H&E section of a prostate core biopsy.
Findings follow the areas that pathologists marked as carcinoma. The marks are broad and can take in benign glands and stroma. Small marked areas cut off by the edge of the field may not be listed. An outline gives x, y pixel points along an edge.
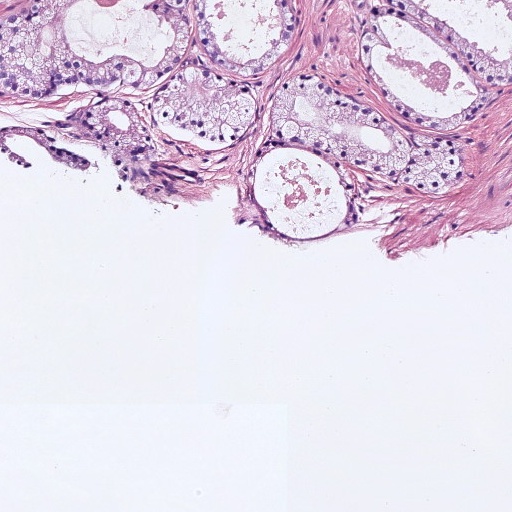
Prostatic adenocarcinoma, Gleason pattern 3 in about 75% of the tissue.
Pattern 3:
0,0 2,100 122,112 188,166 224,171 243,213 302,244 367,232 384,198 440,213 463,205 486,177 466,139 511,94 511,47 469,38 432,0 357,0 354,66 339,71 301,52 306,0 271,0 255,16 266,28 258,55 231,52 226,0 139,0 169,30 156,60 74,48 72,8 123,0